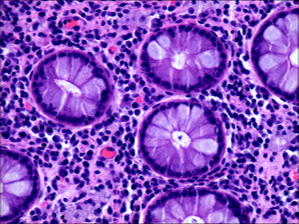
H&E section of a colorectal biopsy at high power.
Findings: bland colorectal crypts without dysplasia.